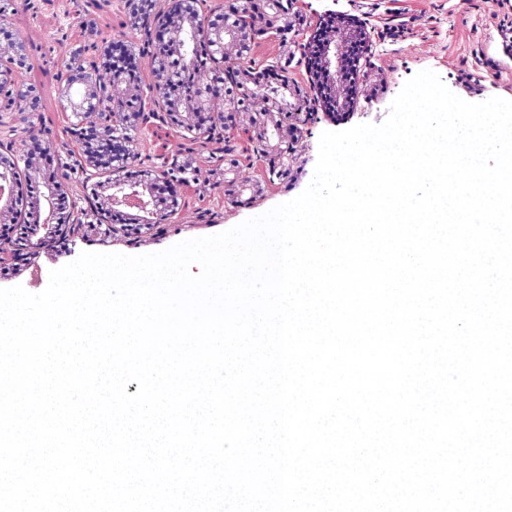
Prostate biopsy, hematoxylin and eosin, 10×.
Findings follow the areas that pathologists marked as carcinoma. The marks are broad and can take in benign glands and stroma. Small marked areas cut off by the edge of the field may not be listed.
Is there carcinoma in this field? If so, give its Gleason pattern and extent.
Yes: adenocarcinoma, Gleason pattern 4.
Pattern 4 in about 55% of the tissue.